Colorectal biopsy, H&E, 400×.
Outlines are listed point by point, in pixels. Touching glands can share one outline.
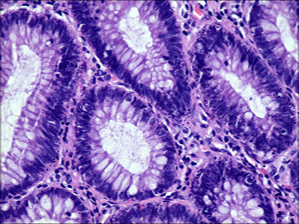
This is low-grade intraepithelial neoplasia.
Epithelium:
28,10 0,16 0,198 57,157 64,87 78,61 64,25
86,208 70,192 50,187 31,195 20,208 0,210 0,223 87,223
70,0 82,32 111,71 179,117 189,88 178,64 179,32 167,0
92,89 83,99 85,109 76,114 81,172 113,199 148,198 170,186 174,148 157,120 123,91
110,220 111,223 205,223 191,217 183,207 160,208 153,204 147,204 142,209 132,208
211,26 195,43 210,104 229,117 235,132 249,134 259,150 283,150 293,125 288,98 275,77 230,32
202,176 196,199 213,223 273,223 268,200 250,176 221,162
255,0 249,25 269,64 298,91 298,0